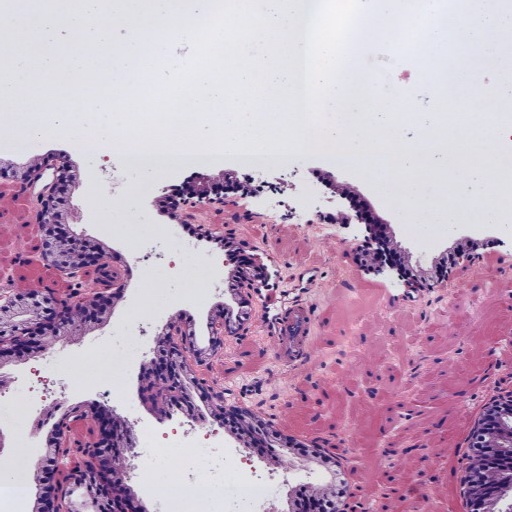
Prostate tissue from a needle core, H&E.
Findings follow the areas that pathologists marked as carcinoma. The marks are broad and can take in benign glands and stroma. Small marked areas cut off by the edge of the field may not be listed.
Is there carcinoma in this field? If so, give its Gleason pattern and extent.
Benign prostatic tissue; no carcinoma.